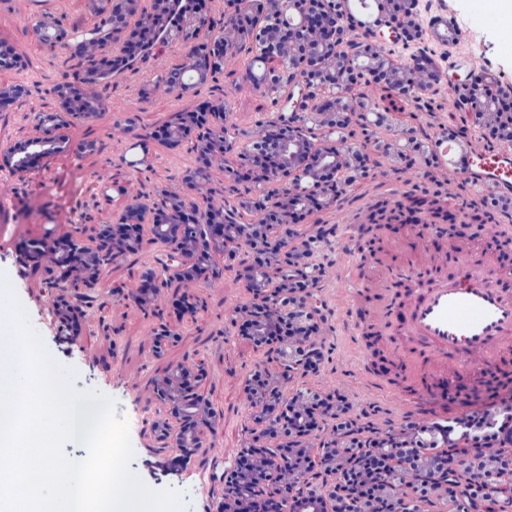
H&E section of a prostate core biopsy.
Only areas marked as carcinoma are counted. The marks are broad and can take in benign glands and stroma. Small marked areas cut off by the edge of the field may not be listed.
Adenocarcinoma, Gleason pattern 4 in nearly all of the tissue.